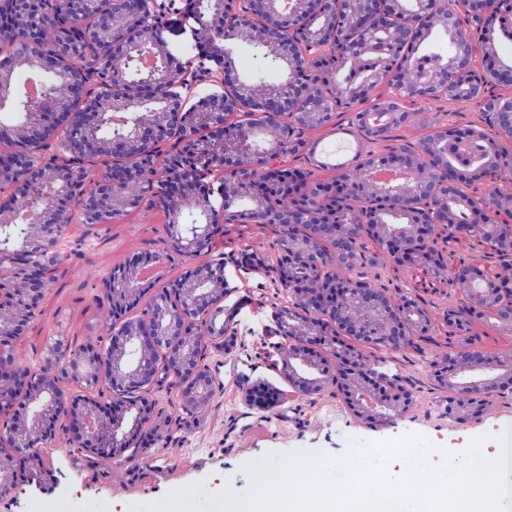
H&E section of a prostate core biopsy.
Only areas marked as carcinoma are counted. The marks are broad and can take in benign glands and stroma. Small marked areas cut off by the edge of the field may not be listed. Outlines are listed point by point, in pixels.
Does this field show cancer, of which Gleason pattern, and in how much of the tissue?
Yes: adenocarcinoma of the prostate, Gleason pattern 3.
Pattern 3 in nearly all of the tissue.
Pattern 3:
(0, 16) (0, 500) (59, 448) (119, 472) (216, 420) (396, 433) (511, 405) (511, 0)